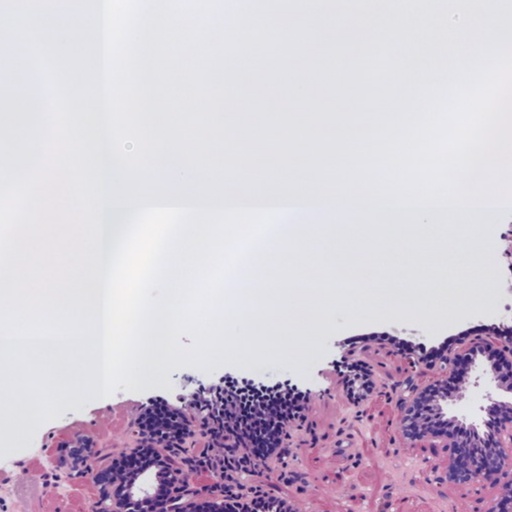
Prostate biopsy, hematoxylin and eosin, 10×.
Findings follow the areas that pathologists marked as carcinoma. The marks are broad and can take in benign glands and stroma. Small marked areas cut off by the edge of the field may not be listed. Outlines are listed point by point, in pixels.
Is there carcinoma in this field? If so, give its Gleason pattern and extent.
No carcinoma. Benign prostate.